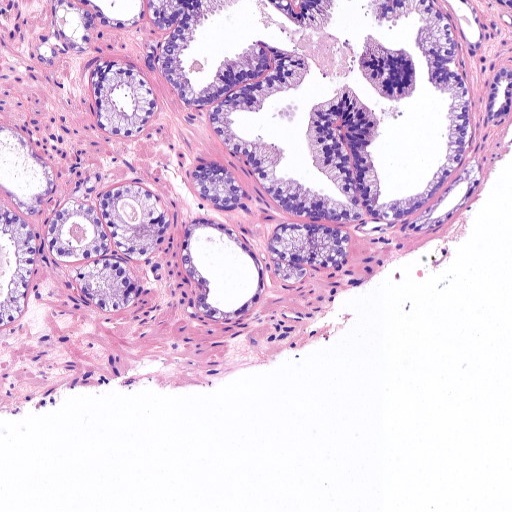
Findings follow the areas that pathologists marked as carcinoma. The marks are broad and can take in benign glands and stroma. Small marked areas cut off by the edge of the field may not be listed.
Prostate biopsy, hematoxylin and eosin, 10×.
Diagnosis: prostatic adenocarcinoma
Gleason pattern 3: about 60% of the tissue